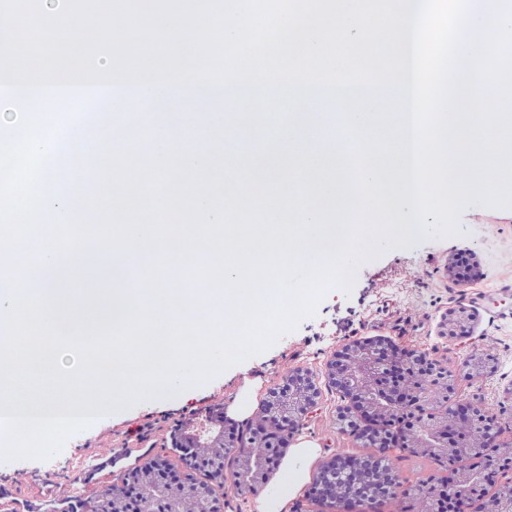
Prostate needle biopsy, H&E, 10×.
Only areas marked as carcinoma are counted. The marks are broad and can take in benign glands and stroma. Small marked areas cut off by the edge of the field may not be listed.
Diagnosis: prostatic adenocarcinoma
Gleason pattern 4: about 90% of the tissue
No cribriform glands.